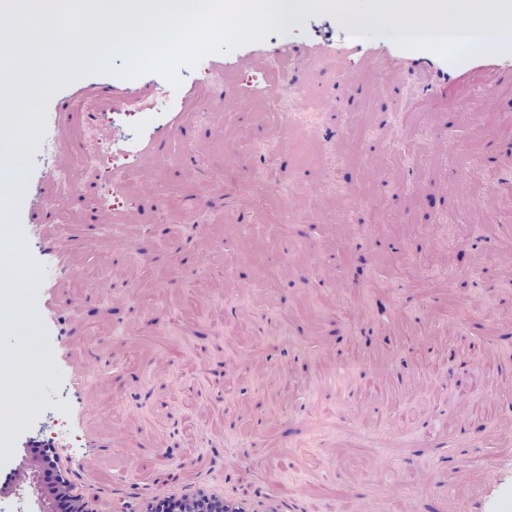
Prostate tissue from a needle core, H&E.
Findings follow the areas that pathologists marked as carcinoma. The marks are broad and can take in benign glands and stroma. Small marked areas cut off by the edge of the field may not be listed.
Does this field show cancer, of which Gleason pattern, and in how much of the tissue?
No carcinoma. Benign prostate.